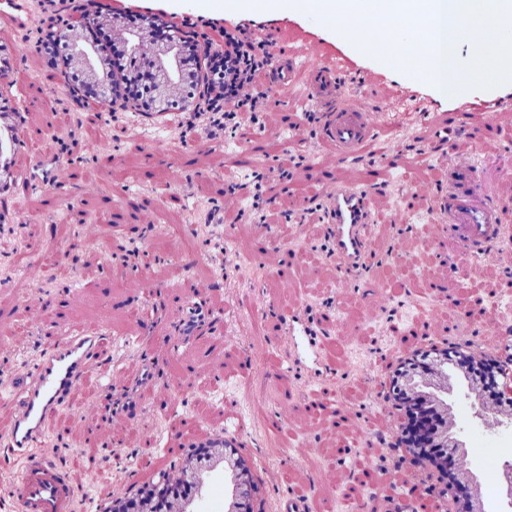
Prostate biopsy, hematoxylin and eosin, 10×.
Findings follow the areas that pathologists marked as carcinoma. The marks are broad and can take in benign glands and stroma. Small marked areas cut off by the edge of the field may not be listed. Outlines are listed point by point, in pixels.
Benign prostatic tissue; no carcinoma.